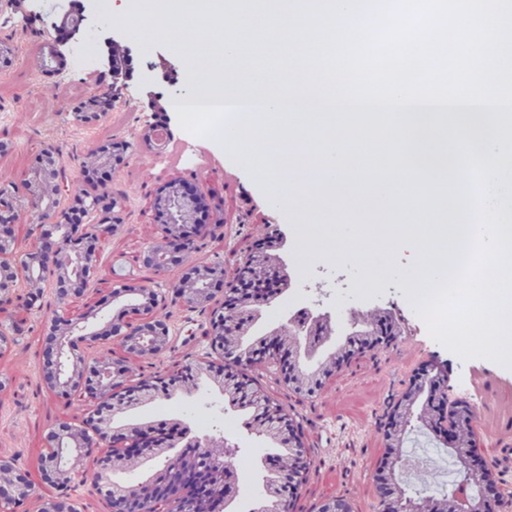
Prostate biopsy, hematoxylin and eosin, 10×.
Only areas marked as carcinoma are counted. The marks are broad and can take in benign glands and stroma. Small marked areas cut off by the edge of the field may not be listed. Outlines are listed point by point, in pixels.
Diagnosis: adenocarcinoma
Gleason pattern 3: about 40% of the tissue
Pattern 3:
95,430 75,422 39,430 35,460 29,467 0,456 0,511 90,511 83,501 65,497 95,475
122,86 87,91 77,98 0,189 0,409 10,392 5,360 42,315 46,332 37,361 38,392 52,404 69,405 80,412 131,381 137,371 110,351 137,362 156,358 170,342 170,328 180,318 195,315 217,301 232,279 232,264 220,255 211,255 187,269 177,281 159,285 211,226 210,197 204,186 172,174 153,184 148,193 148,209 158,236 140,253 122,251 109,260 100,292 94,295 95,257 132,209 130,198 111,191 131,144 123,140 89,144 78,157 70,193 62,177 63,165 49,146 62,135 96,126 128,103
429,356 381,423 379,496 367,511 506,511 511,485 489,454 478,408 465,396 452,398 454,364